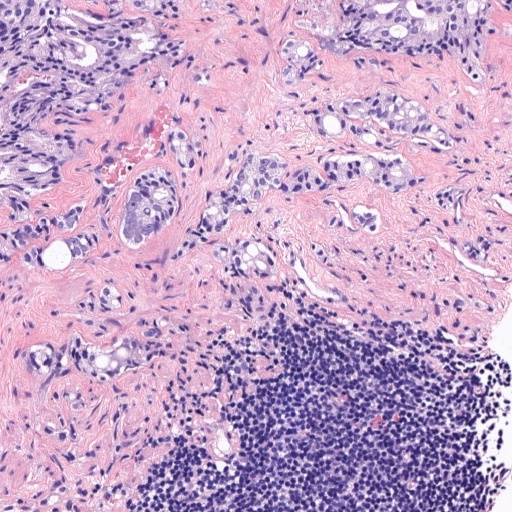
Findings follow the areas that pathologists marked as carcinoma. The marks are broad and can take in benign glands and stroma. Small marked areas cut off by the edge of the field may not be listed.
Prostate biopsy, hematoxylin and eosin, 10×.
Adenocarcinoma of the prostate, Gleason pattern 4 in about 20% of the tissue.
Cribriform glands are present.